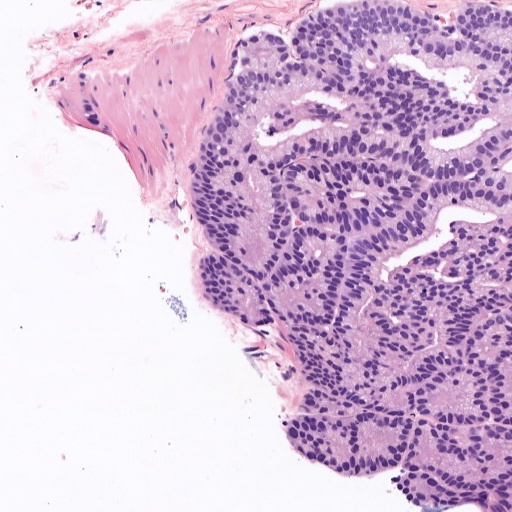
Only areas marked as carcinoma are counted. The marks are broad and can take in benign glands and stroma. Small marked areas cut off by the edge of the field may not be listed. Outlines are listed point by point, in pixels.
H&E section of a prostate core biopsy.
Diagnosis: adenocarcinoma of the prostate
Gleason pattern 4: about 80% of the tissue
There is a cribriform component.
Pattern 4:
243,37 186,181 195,296 289,355 289,449 393,468 410,511 511,511 511,9 357,0